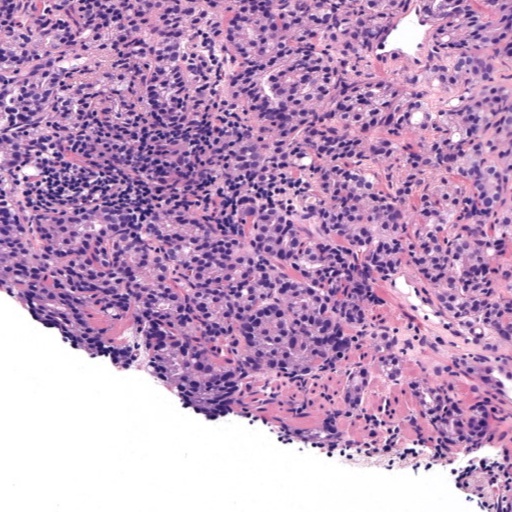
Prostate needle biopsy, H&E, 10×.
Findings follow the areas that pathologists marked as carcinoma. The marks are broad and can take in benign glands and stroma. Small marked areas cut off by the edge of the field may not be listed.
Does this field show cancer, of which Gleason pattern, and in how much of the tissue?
Yes: adenocarcinoma of the prostate, Gleason pattern 4.
Pattern 4 in nearly all of the tissue.
No cribriform glands.